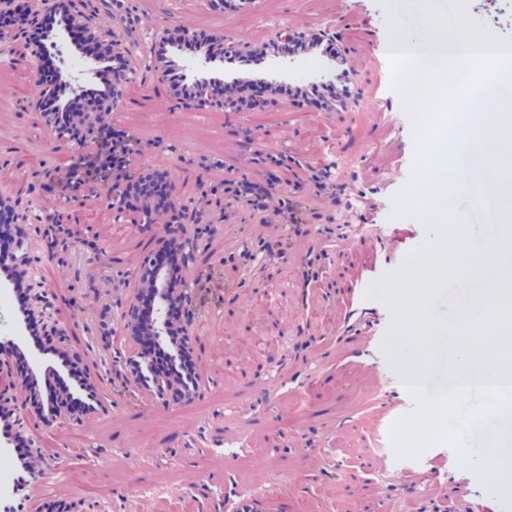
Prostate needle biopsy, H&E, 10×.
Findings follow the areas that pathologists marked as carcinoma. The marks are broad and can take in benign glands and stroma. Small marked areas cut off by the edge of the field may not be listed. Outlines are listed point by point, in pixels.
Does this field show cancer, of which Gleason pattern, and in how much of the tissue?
No carcinoma. Benign prostate.